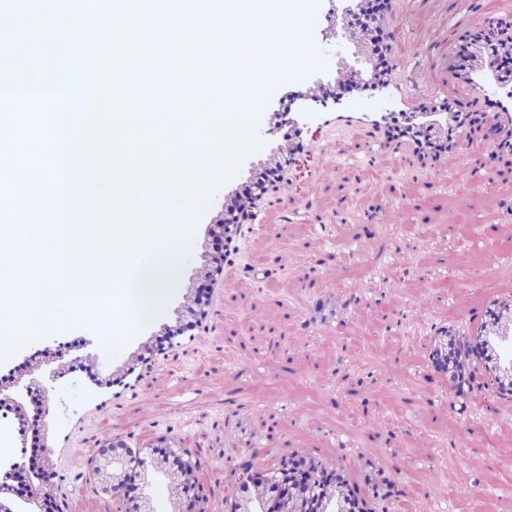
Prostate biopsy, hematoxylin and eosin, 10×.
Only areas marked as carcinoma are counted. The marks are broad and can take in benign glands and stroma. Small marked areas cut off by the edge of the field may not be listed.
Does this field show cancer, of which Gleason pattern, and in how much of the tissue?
Benign prostatic tissue; no carcinoma.